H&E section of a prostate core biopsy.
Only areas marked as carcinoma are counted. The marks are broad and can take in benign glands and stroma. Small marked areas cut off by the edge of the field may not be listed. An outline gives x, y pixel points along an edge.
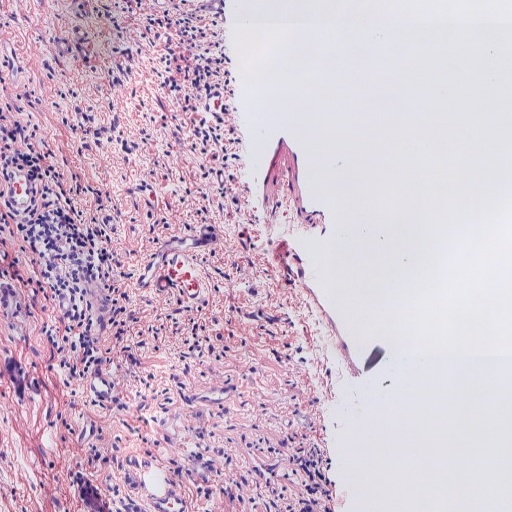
Adenocarcinoma of the prostate, Gleason pattern 5 in about 30% of the tissue.
Pattern 5:
0,209 0,314 6,342 1,362 3,394 12,413 21,414 27,396 35,397 43,391 43,382 36,373 43,364 42,355 35,343 31,344 25,321 36,317 43,290 34,278 25,275 21,280 12,273 14,261 7,245 14,236 13,223
0,34 0,86 5,86 6,91 4,80 11,82 15,100 23,102 26,110 44,105 51,112 61,111 59,123 75,137 78,158 85,159 87,152 100,153 99,142 120,151 126,160 142,157 140,149 119,132 121,86 127,84 133,64 129,50 116,51 105,72 95,63 91,28 70,25 61,36 50,35 55,66 47,53 33,60 24,59 9,34
104,216 102,234 109,246 112,269 118,274 111,288 101,295 94,318 91,315 84,321 81,311 73,308 66,294 56,295 61,306 54,318 43,326 37,324 43,342 53,354 54,365 68,373 63,388 67,406 82,418 75,442 81,453 89,454 94,473 82,467 73,472 72,480 84,508 152,511 143,476 151,467 163,466 175,478 189,482 196,498 193,509 222,496 247,511 331,511 325,449 319,444 289,448 289,458 264,460 249,468 240,481 233,480 229,451 209,441 204,408 187,406 169,396 151,398 144,390 130,405 119,395 127,374 135,371 139,360 130,345 126,325 108,342 106,337 112,325 123,317 127,302 124,288 133,268 122,257 114,219 109,214